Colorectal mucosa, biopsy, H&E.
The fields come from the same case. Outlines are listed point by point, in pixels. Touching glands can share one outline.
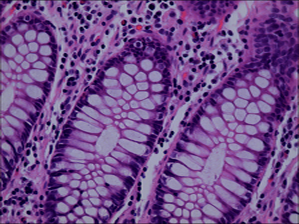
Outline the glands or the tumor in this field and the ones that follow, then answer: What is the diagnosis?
Crypts in the picture above:
(27, 16) (0, 31) (0, 190) (21, 156) (56, 68) (55, 37)
(158, 43) (130, 39) (85, 88) (48, 170) (45, 223) (107, 223) (123, 205) (170, 95) (168, 56)
(273, 67) (241, 70) (201, 104) (159, 179) (153, 223) (231, 223) (248, 203) (285, 103)
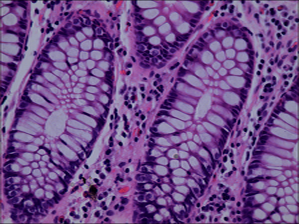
Crypts in the picture above:
(27, 0) (0, 0) (0, 97) (19, 60) (27, 24)
(84, 14) (43, 48) (16, 109) (3, 155) (12, 223) (37, 223) (90, 154) (107, 115) (112, 39)
(140, 65) (163, 66) (190, 35) (208, 0) (131, 0)
(236, 26) (218, 23) (179, 68) (136, 175) (134, 223) (183, 223) (207, 186) (252, 79) (252, 47)
(298, 80) (281, 96) (254, 148) (245, 177) (245, 223) (298, 223)
Bland colorectal crypts without dysplasia.